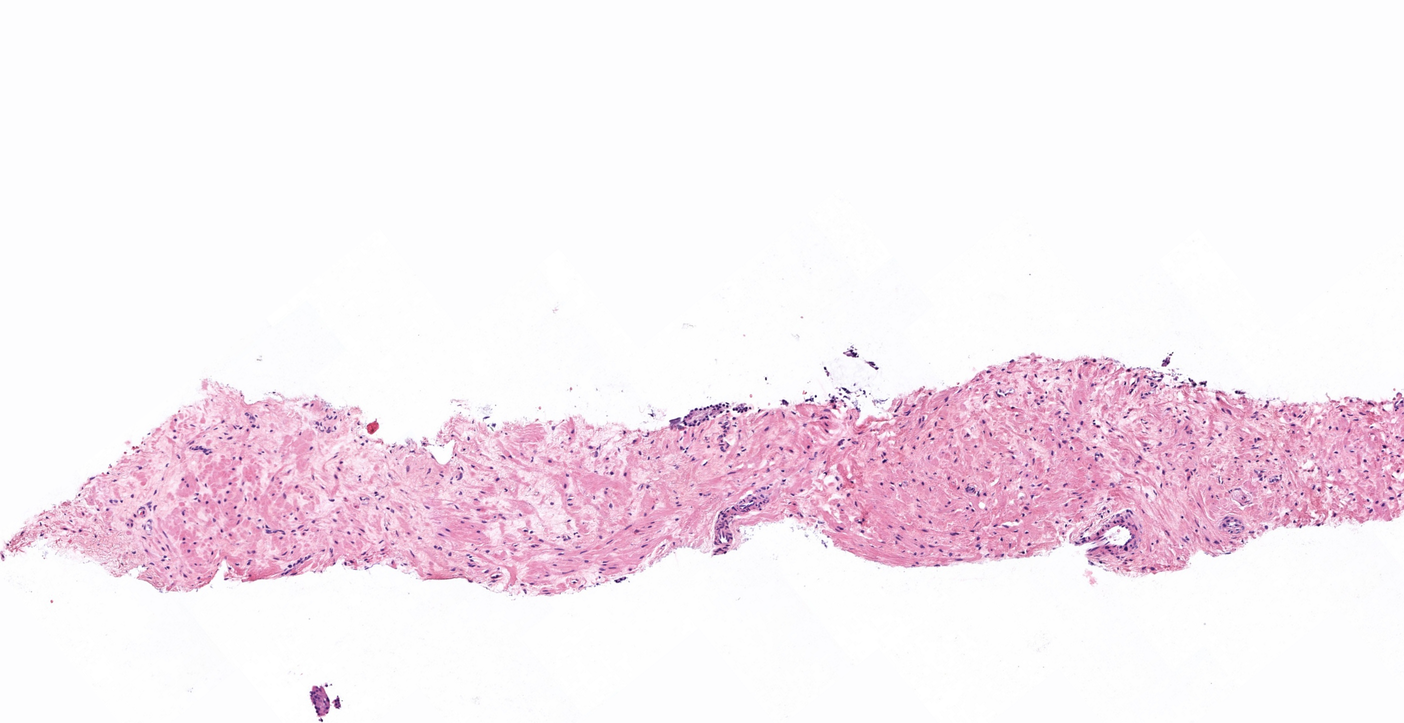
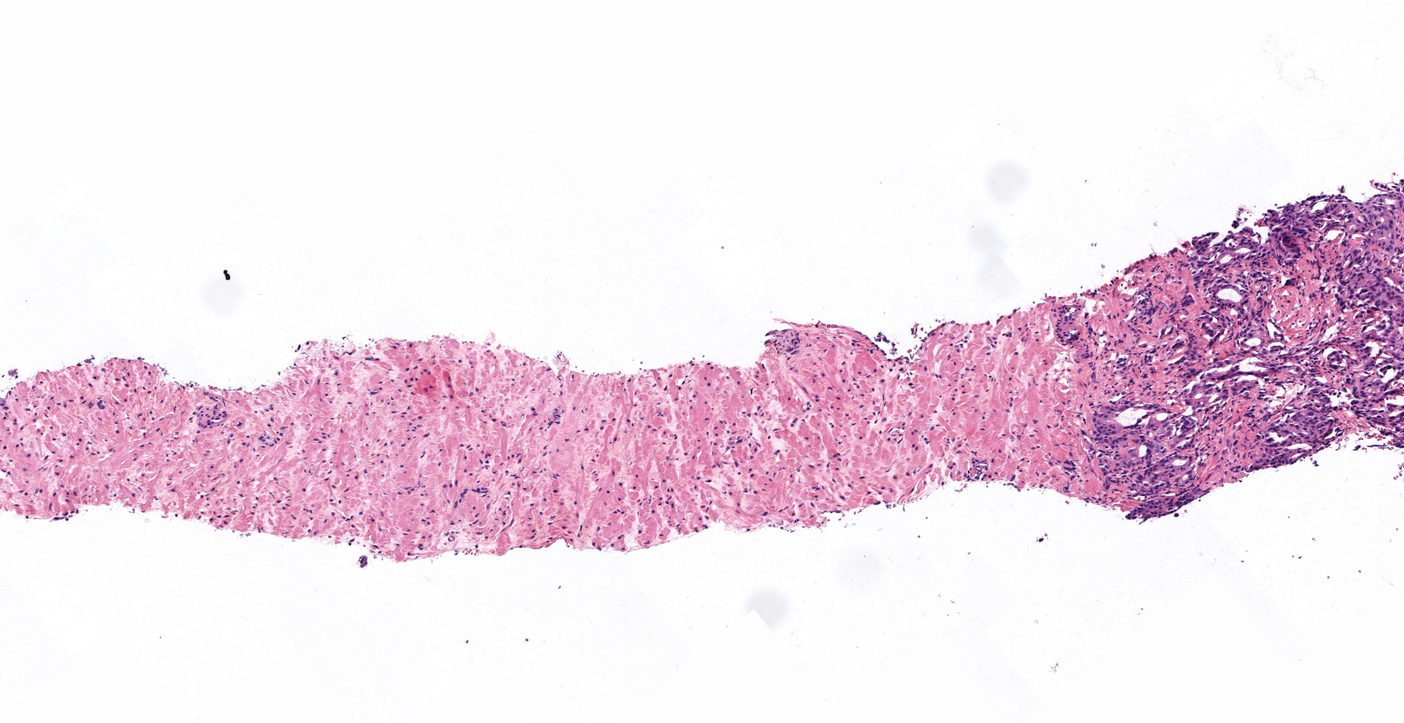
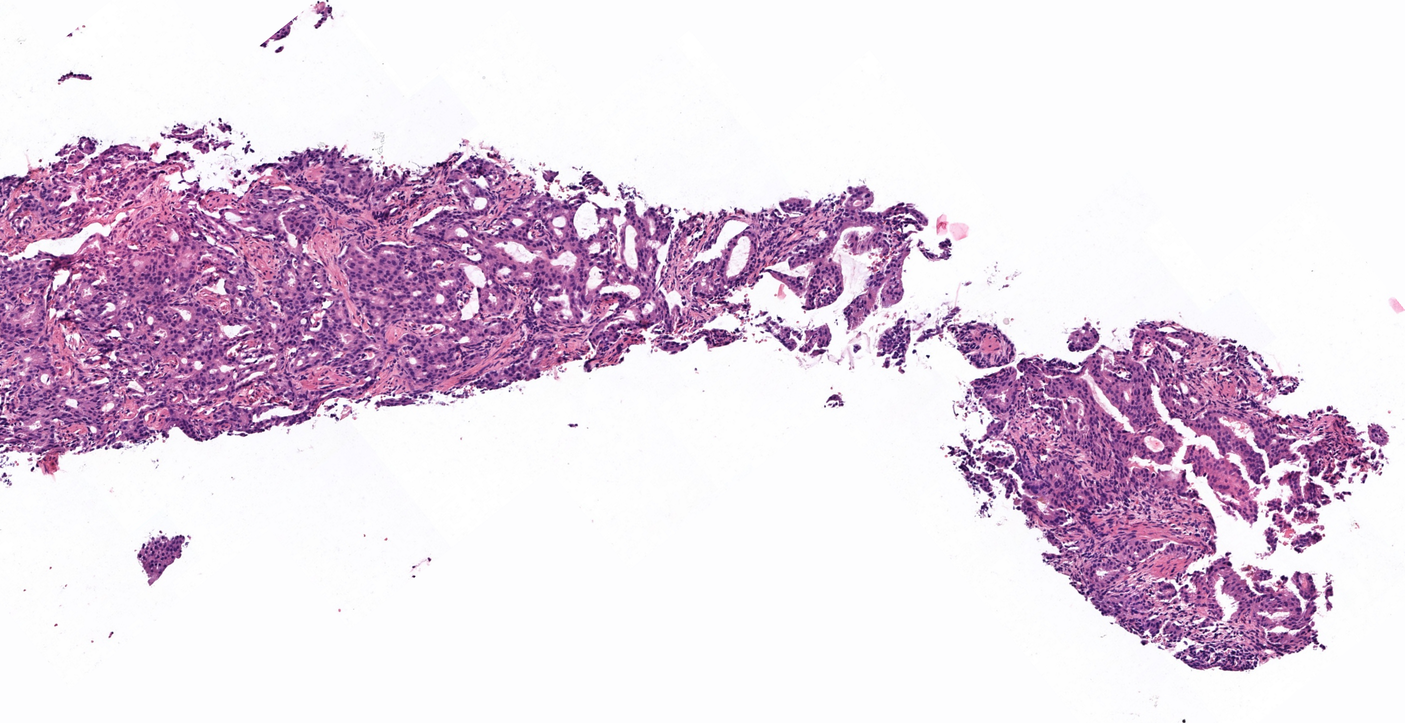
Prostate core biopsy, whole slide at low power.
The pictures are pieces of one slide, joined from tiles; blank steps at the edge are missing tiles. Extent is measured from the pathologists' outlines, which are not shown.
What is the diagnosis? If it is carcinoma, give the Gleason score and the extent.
Adenocarcinoma, Gleason score 4+4=8, grade group 4.
Carcinoma involves under 5% of the tissue.
Cribriform pattern 4 is present.